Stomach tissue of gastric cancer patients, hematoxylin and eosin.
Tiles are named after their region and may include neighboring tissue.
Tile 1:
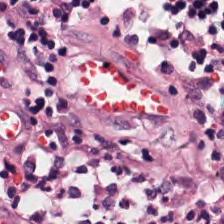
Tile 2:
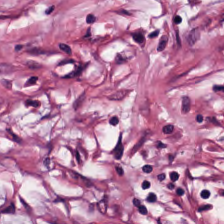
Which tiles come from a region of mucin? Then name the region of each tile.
None of them.
Tile 1: stroma.
Tile 2: stroma.